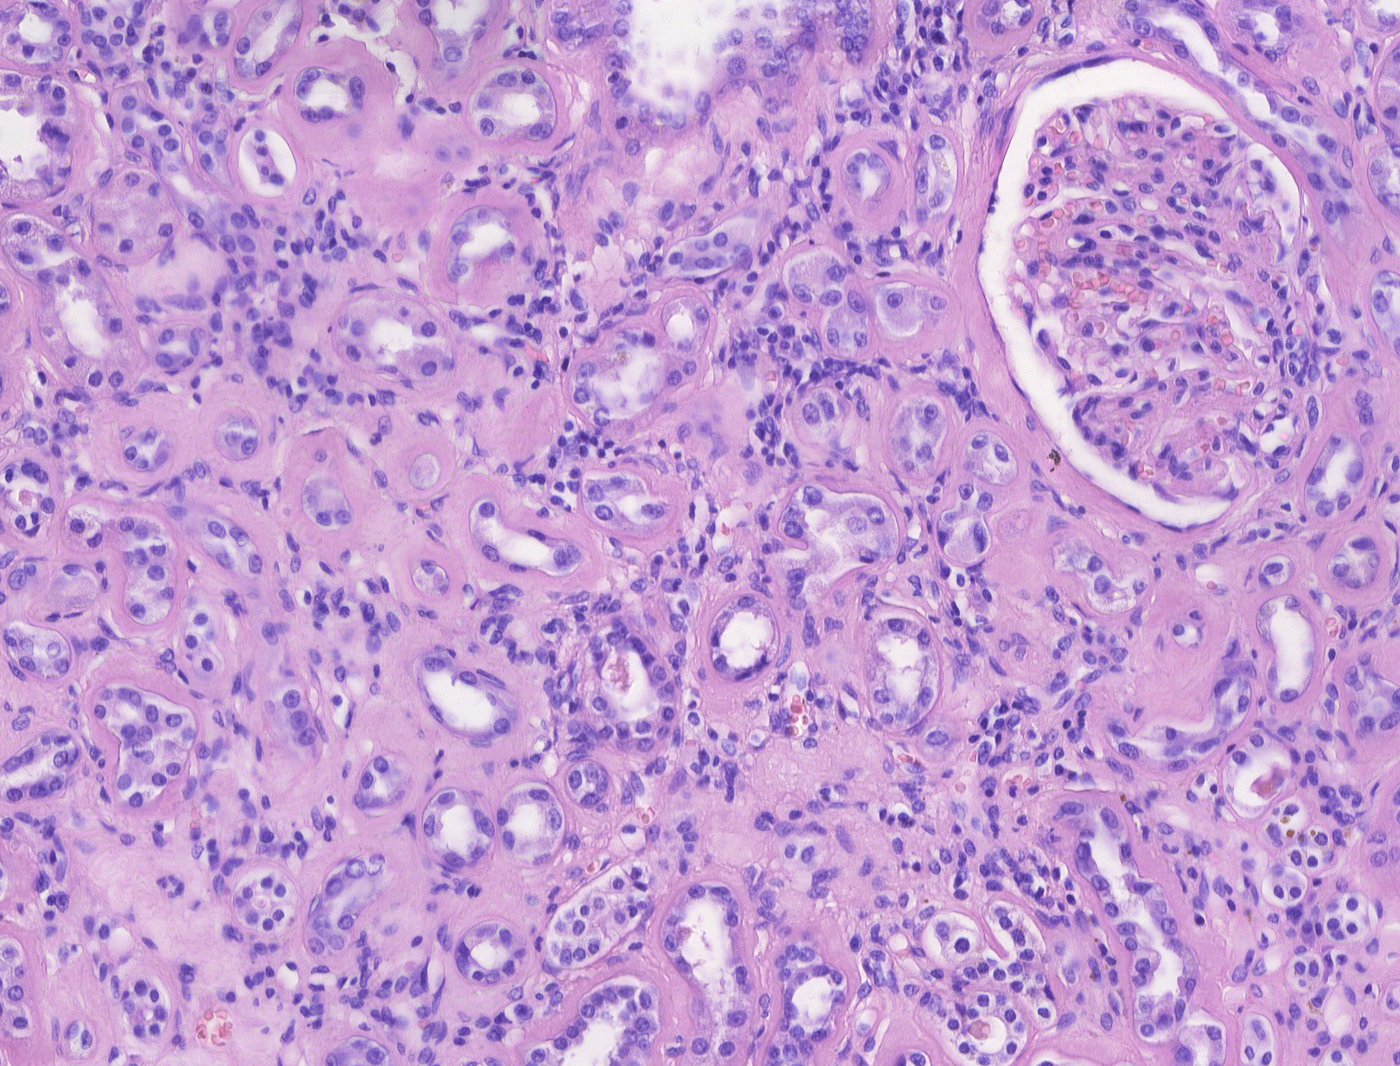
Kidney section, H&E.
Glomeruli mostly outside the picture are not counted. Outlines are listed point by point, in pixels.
Non-sclerosed glomerulus: (1098, 49) (1038, 71) (995, 120) (968, 178) (967, 251) (1002, 364) (1063, 460) (1118, 516) (1183, 535) (1244, 510) (1327, 413) (1341, 349) (1312, 178) (1218, 82)
One non-sclerosed glomerulus.